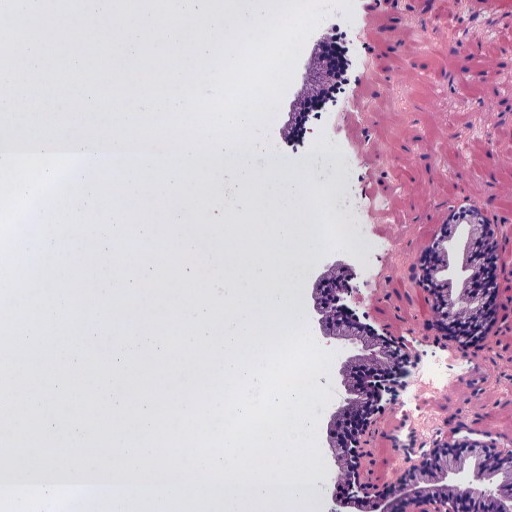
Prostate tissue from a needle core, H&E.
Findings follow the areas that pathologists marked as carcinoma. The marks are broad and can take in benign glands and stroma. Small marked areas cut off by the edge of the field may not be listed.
No carcinoma. Benign prostate.